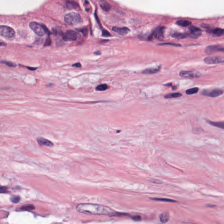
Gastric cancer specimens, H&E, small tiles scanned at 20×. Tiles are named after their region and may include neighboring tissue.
Stroma.
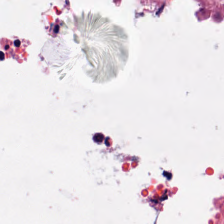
Mucin.